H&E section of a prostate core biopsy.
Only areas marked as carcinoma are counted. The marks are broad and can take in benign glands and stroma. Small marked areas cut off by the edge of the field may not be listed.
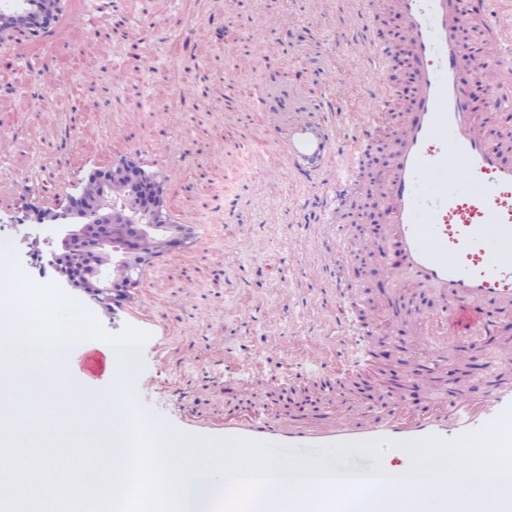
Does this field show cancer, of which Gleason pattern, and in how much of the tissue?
Yes: adenocarcinoma, Gleason pattern 4.
Pattern 4 in about 10% of the tissue.
No cribriform glands.